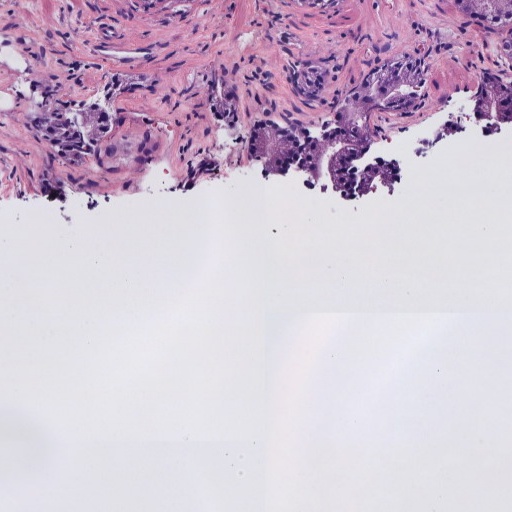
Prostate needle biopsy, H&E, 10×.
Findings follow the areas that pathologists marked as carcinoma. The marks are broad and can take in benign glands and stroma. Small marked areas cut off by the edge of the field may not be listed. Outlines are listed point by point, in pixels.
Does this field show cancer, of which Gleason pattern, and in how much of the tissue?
Yes: adenocarcinoma, Gleason pattern 3.
Pattern 3 in about 40% of the tissue.
Pattern 3:
444,49 403,62 369,57 360,49 297,59 294,45 301,26 334,14 345,0 269,0 284,12 282,23 250,55 155,64 130,77 110,79 40,116 28,129 26,142 41,160 57,166 101,161 121,174 134,174 152,161 159,123 134,112 125,99 143,99 159,109 205,103 231,127 248,127 250,80 276,77 286,86 288,106 281,118 256,123 248,162 267,175 306,172 326,192 345,194 363,139 373,127 385,129 403,116 419,114 419,79 434,68
104,0 114,9 131,14 161,14 169,17 174,23 184,23 186,20 195,18 205,10 212,9 214,5 223,0
433,0 448,10 474,40 490,47 498,67 511,77 511,0